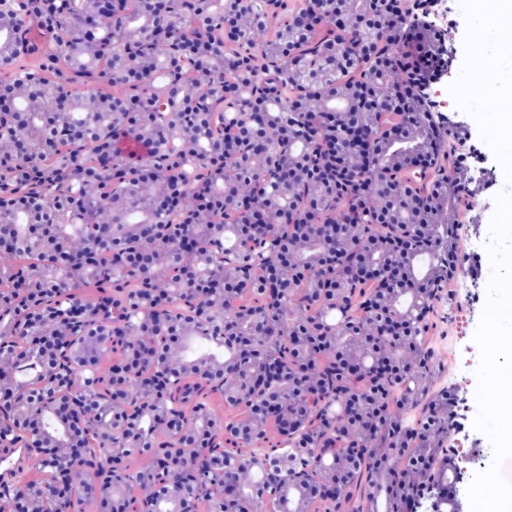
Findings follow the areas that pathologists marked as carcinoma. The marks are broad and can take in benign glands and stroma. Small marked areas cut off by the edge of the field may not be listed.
Prostate biopsy, hematoxylin and eosin, 10×.
Diagnosis: adenocarcinoma of the prostate
Gleason pattern 4: nearly all of the tissue